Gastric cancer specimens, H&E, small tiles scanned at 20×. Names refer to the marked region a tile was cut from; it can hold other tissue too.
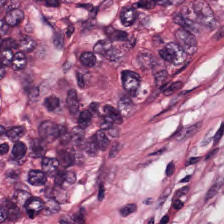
Region of tumor epithelium.
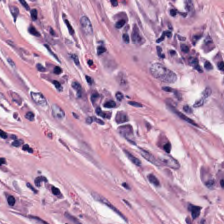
Region of stroma.